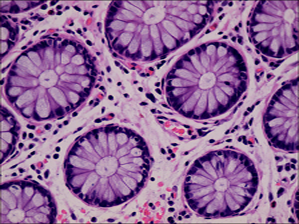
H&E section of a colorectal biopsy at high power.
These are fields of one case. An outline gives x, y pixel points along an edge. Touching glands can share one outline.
Crypts in the picture above:
0,12 26,11 45,0 0,0
4,16 0,16 0,59 13,46 14,37 13,28
0,106 0,163 12,153 14,137 19,128 11,113
49,192 34,180 1,184 0,223 55,223 55,205
80,45 48,37 22,52 8,72 7,98 26,117 37,120 71,113 88,95 95,75 95,58
112,124 79,136 64,163 68,187 86,202 101,206 132,197 148,173 148,151 140,136
105,33 114,49 133,60 163,58 204,26 212,0 112,0
235,49 213,42 186,53 166,77 169,104 190,118 224,113 245,89 245,66
243,154 219,150 195,160 184,182 185,197 193,210 206,216 234,215 248,203 256,190 257,176 252,162
259,0 247,22 251,39 257,48 275,57 297,50 298,0
298,78 275,92 264,115 265,132 271,143 289,152 298,151
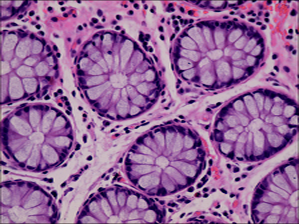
Crypts in the picture above:
0,0 0,20 20,18 22,16 27,0
1,30 0,103 42,96 59,77 56,47 46,45 32,34
0,121 0,150 20,166 60,163 67,157 72,144 71,126 63,112 50,103 17,107
0,183 0,223 56,223 55,200 37,184 25,180
77,223 160,223 161,213 143,195 126,187 115,185 112,188 99,188 99,192 85,204
100,30 79,55 78,83 91,107 100,115 126,118 148,108 157,99 160,86 156,71 136,43 122,31
176,125 160,125 139,137 130,148 125,171 133,184 162,196 185,188 204,167 204,146 193,133
252,27 235,21 189,25 175,41 175,70 208,89 237,83 263,55 263,41
186,0 203,8 221,10 228,9 233,6 238,5 242,0
298,105 267,89 240,95 216,115 214,137 220,151 243,161 268,157 298,133
298,158 290,158 287,164 266,175 256,186 251,203 254,223 298,223
Impression: normal colorectal mucosa.